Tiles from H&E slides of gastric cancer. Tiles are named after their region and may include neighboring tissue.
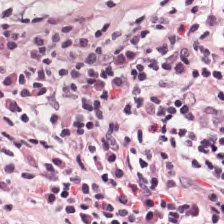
Tissue class: lymphocyte aggregate.